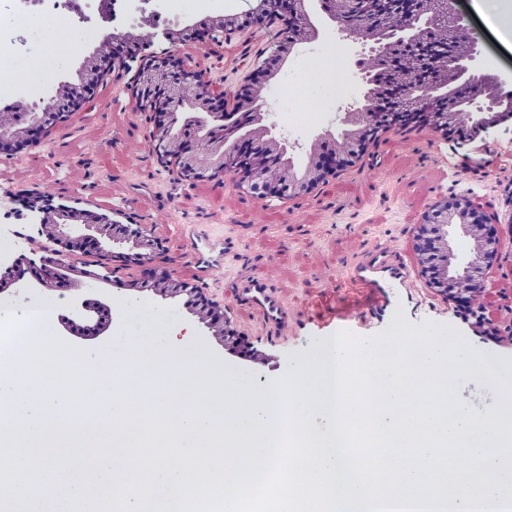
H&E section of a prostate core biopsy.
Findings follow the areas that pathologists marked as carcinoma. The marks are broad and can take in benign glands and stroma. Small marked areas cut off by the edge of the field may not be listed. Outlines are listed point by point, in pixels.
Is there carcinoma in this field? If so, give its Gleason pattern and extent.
Benign prostatic tissue; no carcinoma.